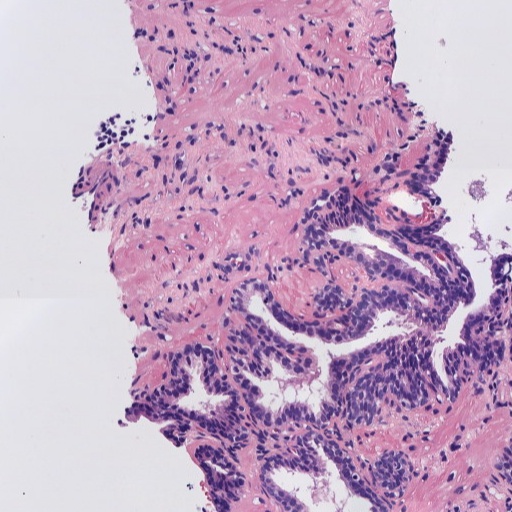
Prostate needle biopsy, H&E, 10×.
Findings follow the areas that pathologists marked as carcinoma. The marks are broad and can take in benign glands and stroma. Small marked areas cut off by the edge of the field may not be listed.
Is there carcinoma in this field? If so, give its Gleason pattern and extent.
No carcinoma. Benign prostate.